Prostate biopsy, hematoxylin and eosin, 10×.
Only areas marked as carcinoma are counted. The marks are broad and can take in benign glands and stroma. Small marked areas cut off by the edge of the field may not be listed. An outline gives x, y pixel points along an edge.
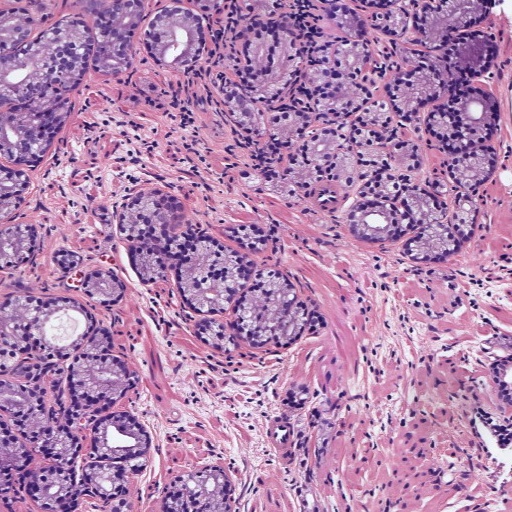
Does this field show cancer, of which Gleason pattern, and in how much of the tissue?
Yes: prostatic adenocarcinoma, Gleason patterns 3 and 4.
Pattern 3 in about 10% and pattern 4 in about 10% of the tissue.
Pattern 3:
0,107 42,118 114,90 192,82 241,0 0,0
Pattern 4:
193,237 174,266 174,284 183,304 195,314 228,325 246,346 263,353 281,353 296,346 313,311 309,301 300,298 300,287 291,276 273,265 257,264 217,232
241,32 237,71 251,99 267,106 286,104 329,124 347,121 374,103 375,90 361,81 373,53 370,43 345,40 316,51 284,18 257,17